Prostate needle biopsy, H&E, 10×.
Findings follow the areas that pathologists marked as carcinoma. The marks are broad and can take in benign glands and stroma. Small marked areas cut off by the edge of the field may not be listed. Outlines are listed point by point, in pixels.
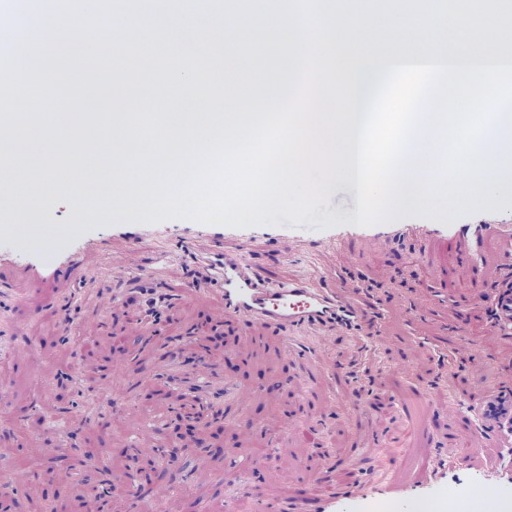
No carcinoma. Benign prostate.